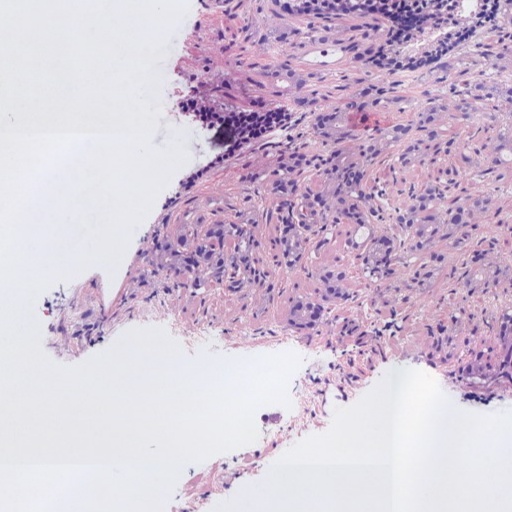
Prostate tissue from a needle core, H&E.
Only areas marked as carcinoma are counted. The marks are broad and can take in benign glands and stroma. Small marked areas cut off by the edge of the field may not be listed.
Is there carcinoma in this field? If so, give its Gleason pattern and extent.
Yes: prostatic adenocarcinoma, Gleason pattern 4.
Pattern 4 in about 65% of the tissue.
Cribriform pattern: absent.